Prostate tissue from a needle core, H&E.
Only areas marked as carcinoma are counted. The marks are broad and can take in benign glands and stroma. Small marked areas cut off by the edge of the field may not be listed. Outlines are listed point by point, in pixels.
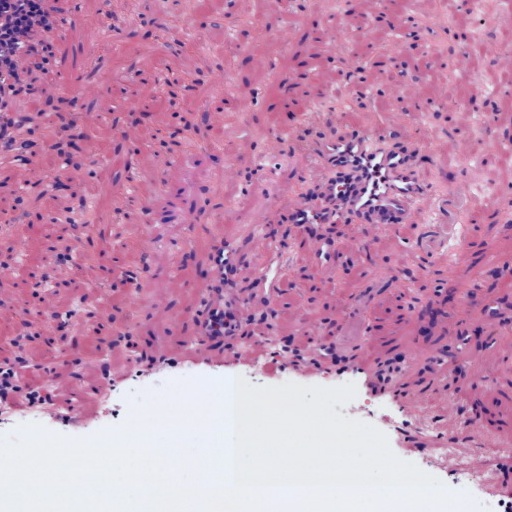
Benign prostatic tissue; no carcinoma.